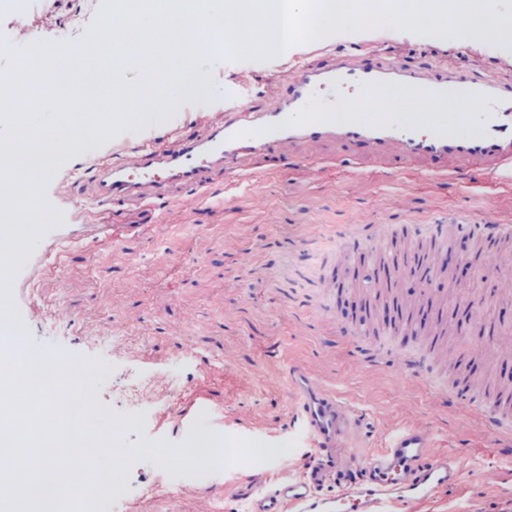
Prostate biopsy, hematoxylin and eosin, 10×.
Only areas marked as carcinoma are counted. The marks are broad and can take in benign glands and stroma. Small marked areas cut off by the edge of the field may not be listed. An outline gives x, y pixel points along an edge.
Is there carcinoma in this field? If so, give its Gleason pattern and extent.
Benign prostatic tissue; no carcinoma.